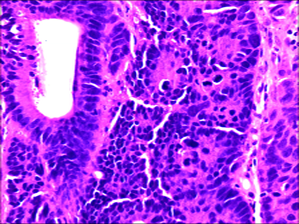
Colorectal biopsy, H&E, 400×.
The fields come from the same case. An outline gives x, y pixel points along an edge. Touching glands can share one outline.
Tumor in the picture above:
0,0 0,115 25,125 33,140 42,137 52,177 63,175 55,192 67,197 94,147 96,47 103,0
15,138 8,149 7,165 10,175 21,177 8,181 12,209 6,223 44,223 48,209 45,194 38,190 43,184 40,180 43,167 36,145 26,145
145,0 159,29 142,22 146,38 125,71 144,103 123,105 78,223 250,223 228,175 253,99 249,0
298,107 282,109 266,152 269,168 259,180 260,216 266,223 298,223
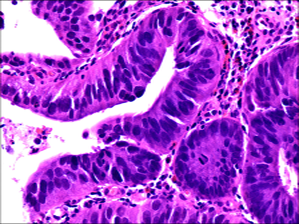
Tumor in the picture above:
0,53 0,62 3,61 14,66 38,62 64,69 78,63 92,49 97,39 94,26 88,19 91,0 33,0 32,12 44,19 55,30 75,56 73,59 57,55 40,56 35,53
201,17 179,7 151,14 88,70 56,84 0,76 0,96 12,104 75,120 141,95 165,49 174,48 176,69 146,112 101,120 91,131 104,140 103,149 49,158 29,177 26,199 32,219 58,203 88,194 100,183 134,185 159,173 159,156 169,151 170,141 195,117 222,68 221,42
69,220 71,223 248,223 233,215 200,213 161,200 133,207 116,201 99,203
298,41 269,51 247,73 245,150 240,126 223,118 193,132 177,151 182,185 208,197 230,190 237,168 259,223 298,223
Impression: colorectal adenocarcinoma.